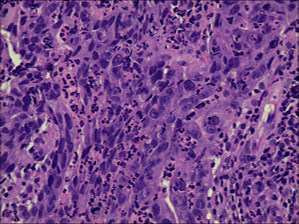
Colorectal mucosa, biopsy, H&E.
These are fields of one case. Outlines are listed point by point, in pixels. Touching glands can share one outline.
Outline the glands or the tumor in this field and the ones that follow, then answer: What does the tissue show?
Tumor epithelium in the picture above:
(22, 0) (24, 15) (17, 32) (22, 62) (13, 71) (10, 92) (0, 97) (0, 180) (19, 164) (44, 164) (49, 174) (43, 199) (19, 205) (17, 216) (25, 220) (48, 212) (62, 191) (66, 168) (76, 160) (69, 139) (69, 116) (55, 112) (48, 104) (58, 96) (59, 86) (45, 74) (56, 61) (46, 50) (51, 46) (53, 30) (65, 16) (77, 12) (88, 29) (84, 34) (76, 28) (70, 30) (70, 58) (79, 65) (76, 78) (81, 99) (86, 103) (90, 95) (90, 69) (103, 72) (101, 80) (111, 101) (104, 156) (113, 154) (122, 140) (124, 121) (120, 111) (125, 93) (135, 92) (142, 109) (136, 147) (143, 168) (131, 191) (116, 191) (106, 223) (119, 223) (140, 190) (152, 220) (173, 223) (164, 200) (167, 193) (159, 180) (171, 157) (175, 168) (169, 195) (180, 223) (202, 223) (201, 209) (210, 186) (219, 133) (236, 120) (241, 104) (268, 72) (279, 33) (298, 11) (298, 0) (223, 0) (211, 25) (214, 57) (211, 80) (225, 83) (218, 92) (208, 86) (197, 92) (196, 86) (203, 79) (199, 74) (177, 84) (174, 71) (165, 76) (163, 62) (158, 60) (133, 80) (121, 70) (122, 57) (113, 46) (119, 40) (135, 42) (148, 29) (159, 26) (166, 13) (181, 5) (182, 0) (134, 0) (127, 10) (97, 20) (89, 15) (85, 0)
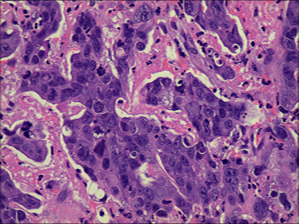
Tumor epithelium in the picture above:
(0, 31) (0, 56) (7, 56) (20, 44) (26, 47) (28, 68) (17, 92) (31, 90) (53, 103) (71, 100) (86, 107) (82, 116) (64, 123) (72, 130) (64, 141) (70, 156) (116, 201) (132, 204) (150, 217) (165, 216) (174, 206) (242, 201) (250, 185) (248, 165) (241, 159) (211, 157) (206, 142) (229, 134) (243, 112) (243, 102) (233, 97) (226, 102) (190, 73) (179, 86) (164, 77) (146, 83) (148, 103) (188, 112) (199, 134) (199, 141) (188, 148) (179, 136) (162, 129) (153, 119) (121, 118) (115, 112) (116, 99) (127, 99) (128, 70) (134, 55) (144, 48) (152, 20) (135, 29) (124, 25) (114, 51) (116, 76) (108, 68) (95, 69) (93, 56) (103, 34) (93, 11) (82, 12) (73, 26) (72, 40) (80, 51) (71, 56) (70, 79) (44, 61) (49, 50) (45, 37) (56, 30) (60, 16) (55, 0) (28, 0) (38, 8) (21, 31)
(0, 166) (0, 223) (19, 223) (24, 218) (24, 213) (14, 209) (10, 204) (17, 202) (29, 208) (36, 208) (39, 200) (19, 190) (9, 178) (8, 173)
(1, 129) (7, 136) (9, 145) (36, 161) (42, 161) (45, 158) (47, 150) (44, 134) (29, 122) (24, 121) (12, 129)
(184, 0) (186, 13) (193, 16) (204, 29) (214, 30) (232, 52) (238, 45) (241, 45) (235, 21) (228, 15) (224, 0) (207, 0) (205, 12) (200, 8) (200, 0)
(201, 223) (247, 223) (243, 219) (240, 219) (235, 216) (226, 217) (223, 214) (213, 218) (203, 219)
(258, 199) (254, 210) (257, 218) (260, 219) (262, 217) (265, 216) (271, 216) (273, 218) (274, 222) (275, 223) (278, 223) (279, 221) (279, 217) (278, 215) (271, 211) (267, 207) (266, 203) (262, 199) (260, 198)
(267, 127) (265, 131) (277, 137) (290, 150) (292, 159) (289, 167) (293, 171) (298, 167) (298, 147) (295, 144) (292, 135) (284, 126) (276, 126) (272, 128)
(298, 0) (289, 0) (283, 22) (284, 74) (278, 84) (277, 102) (286, 109) (298, 102) (298, 83) (293, 74) (298, 69) (298, 46) (294, 42) (298, 32)
Adenocarcinoma.